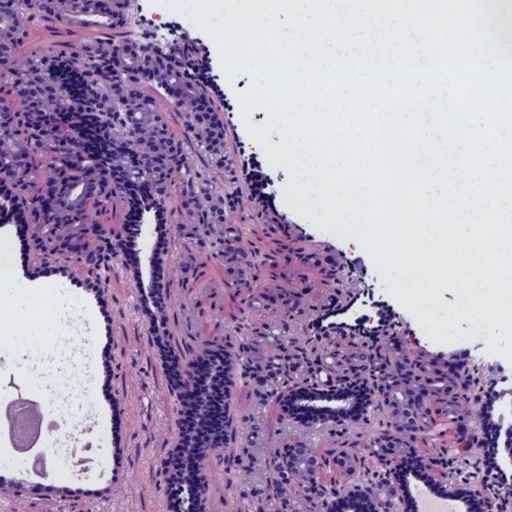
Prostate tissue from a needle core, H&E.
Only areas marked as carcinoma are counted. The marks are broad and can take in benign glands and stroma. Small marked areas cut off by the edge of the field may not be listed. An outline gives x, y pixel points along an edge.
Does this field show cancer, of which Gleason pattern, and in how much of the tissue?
Yes: prostatic adenocarcinoma, Gleason pattern 4.
Pattern 4 in about 15% of the tissue.
Cribriform pattern: absent.
Pattern 4:
0,0 0,185 27,198 36,257 55,252 80,263 99,261 116,245 121,215 43,82 36,51 59,38 122,32 135,0